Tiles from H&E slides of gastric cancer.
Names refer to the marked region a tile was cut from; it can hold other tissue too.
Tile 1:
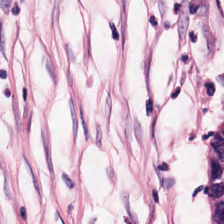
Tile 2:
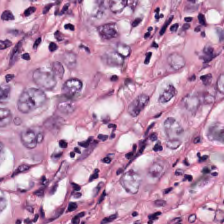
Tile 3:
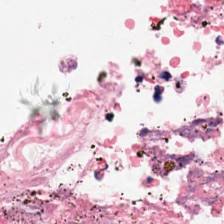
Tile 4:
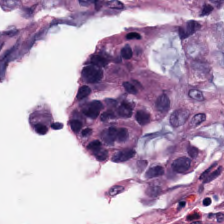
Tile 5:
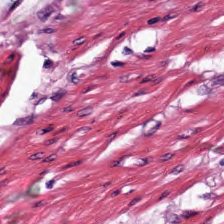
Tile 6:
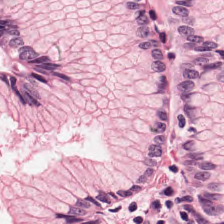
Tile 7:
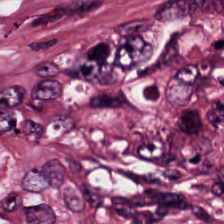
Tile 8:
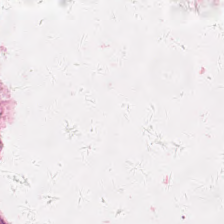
Tile 1: stroma.
Tile 2: tumor epithelium.
Tile 3: debris.
Tile 4: tumor epithelium.
Tile 5: muscle.
Tile 6: normal mucosa.
Tile 7: tumor epithelium.
Tile 8: mucus.